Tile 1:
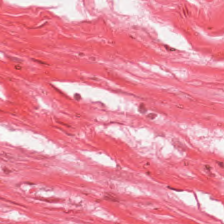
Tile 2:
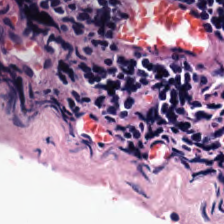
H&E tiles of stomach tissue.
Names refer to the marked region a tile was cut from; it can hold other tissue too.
Tile 1: smooth muscle.
Tile 2: lymphocyte aggregate.